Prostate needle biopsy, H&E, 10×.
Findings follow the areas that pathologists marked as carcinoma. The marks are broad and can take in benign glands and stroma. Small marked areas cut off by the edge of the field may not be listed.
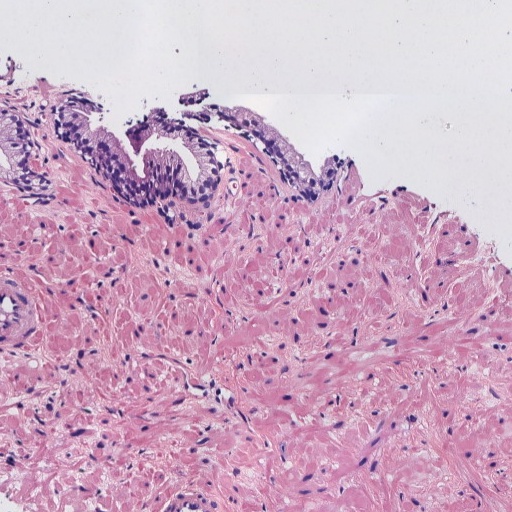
No carcinoma. Benign prostate.